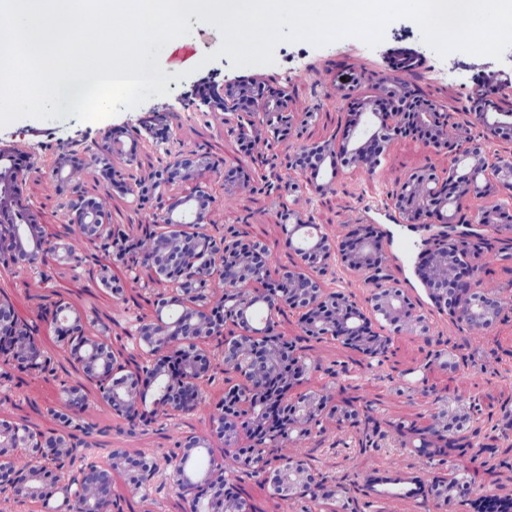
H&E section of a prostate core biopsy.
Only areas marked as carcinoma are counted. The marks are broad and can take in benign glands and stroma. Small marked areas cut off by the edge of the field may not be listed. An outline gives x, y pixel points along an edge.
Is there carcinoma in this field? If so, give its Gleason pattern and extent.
Yes: prostatic adenocarcinoma, Gleason pattern 4.
Pattern 4 in about 90% of the tissue.
No cribriform glands.
Pattern 4:
(509, 84) (1, 195) (0, 511) (511, 511)